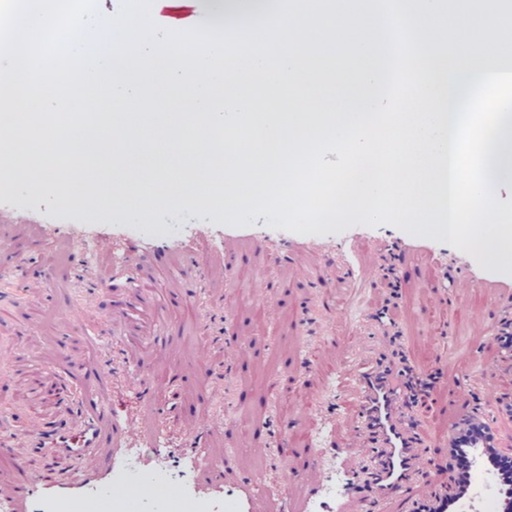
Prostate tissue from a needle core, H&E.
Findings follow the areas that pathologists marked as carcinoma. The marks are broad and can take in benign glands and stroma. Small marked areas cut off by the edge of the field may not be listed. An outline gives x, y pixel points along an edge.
Benign prostatic tissue; no carcinoma.